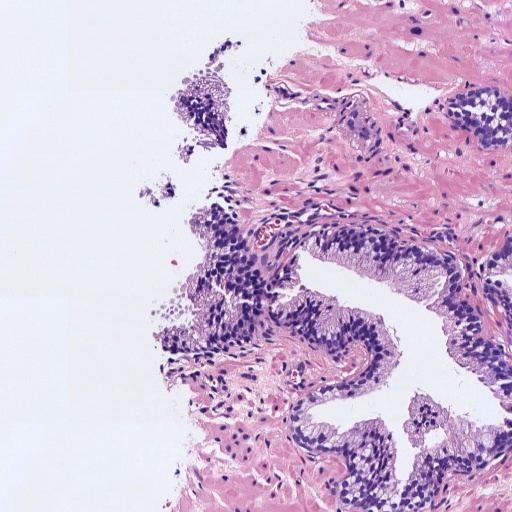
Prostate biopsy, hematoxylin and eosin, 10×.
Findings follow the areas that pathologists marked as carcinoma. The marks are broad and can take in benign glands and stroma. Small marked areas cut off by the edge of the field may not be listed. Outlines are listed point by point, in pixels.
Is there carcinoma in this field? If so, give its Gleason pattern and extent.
No carcinoma. Benign prostate.